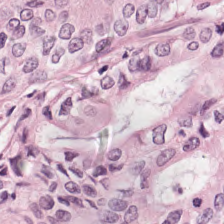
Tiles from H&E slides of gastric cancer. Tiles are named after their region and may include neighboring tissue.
Tissue type: tumor epithelium.
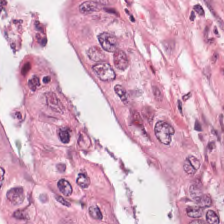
Tissue type: tumor epithelium.
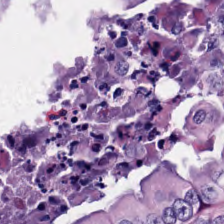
Tissue type: debris.
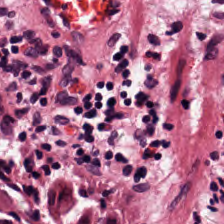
Tissue type: lymphocyte aggregate.
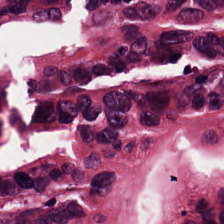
Tissue type: tumor epithelium.
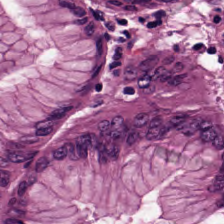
Tissue type: normal mucosa.